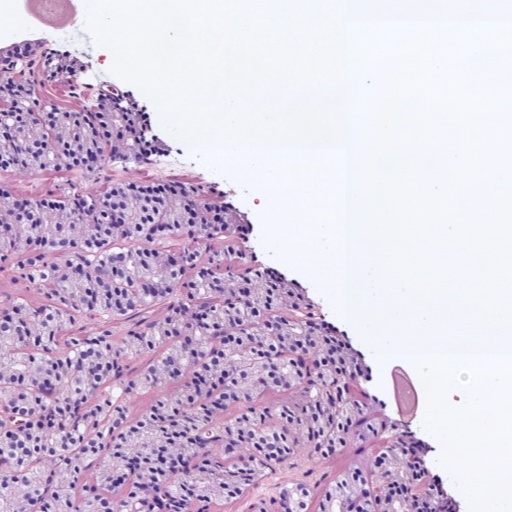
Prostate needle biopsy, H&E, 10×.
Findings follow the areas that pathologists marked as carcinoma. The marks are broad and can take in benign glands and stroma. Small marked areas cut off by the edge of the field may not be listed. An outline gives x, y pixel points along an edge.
Diagnosis: adenocarcinoma of the prostate
Gleason pattern 4: nearly all of the tissue
Pattern 4:
(0, 93) (0, 511) (238, 511) (403, 441) (389, 381) (374, 392) (350, 333) (260, 258) (227, 186) (167, 168) (185, 151) (150, 108) (87, 78)
(447, 510) (436, 485) (427, 476) (413, 469) (401, 468) (402, 460) (366, 469) (362, 475) (355, 477) (335, 496) (329, 498) (318, 511)